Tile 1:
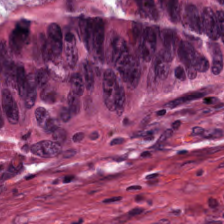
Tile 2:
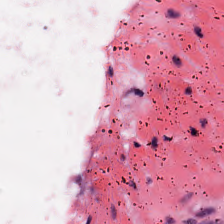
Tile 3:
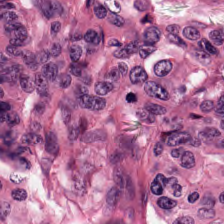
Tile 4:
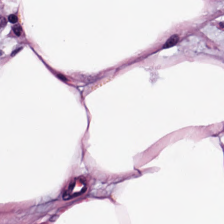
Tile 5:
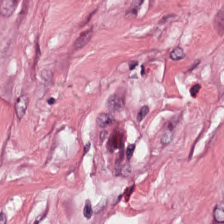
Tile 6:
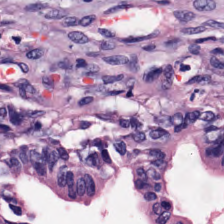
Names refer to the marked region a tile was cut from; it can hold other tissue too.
Stomach tissue of gastric cancer patients, hematoxylin and eosin.
Tile 1: tumor epithelium.
Tile 2: debris.
Tile 3: tumor epithelium.
Tile 4: adipose tissue.
Tile 5: stroma.
Tile 6: tumor epithelium.